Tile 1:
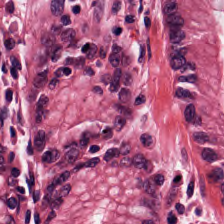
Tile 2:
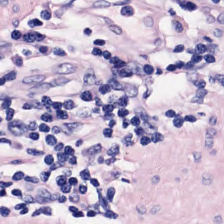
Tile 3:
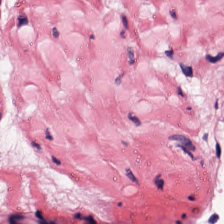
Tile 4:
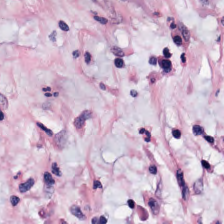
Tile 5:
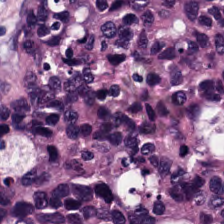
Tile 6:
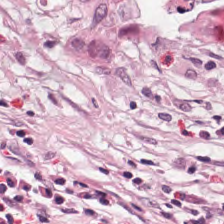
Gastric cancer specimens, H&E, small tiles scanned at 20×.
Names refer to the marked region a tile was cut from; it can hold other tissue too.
Tile 1: normal gastric mucosa.
Tile 2: lymphocyte aggregate.
Tile 3: smooth muscle.
Tile 4: stroma.
Tile 5: tumor epithelium.
Tile 6: stroma.